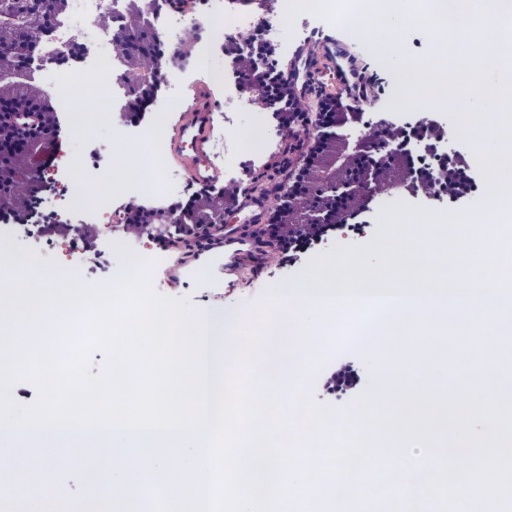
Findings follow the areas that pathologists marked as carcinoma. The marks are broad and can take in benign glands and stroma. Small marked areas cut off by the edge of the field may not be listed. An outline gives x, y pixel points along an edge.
H&E section of a prostate core biopsy.
Diagnosis: adenocarcinoma
Gleason pattern 4: about 10% of the tissue
Pattern 4:
(55, 0) (0, 0) (0, 222) (7, 226) (33, 215) (51, 178) (55, 141) (25, 86) (25, 50) (40, 36)